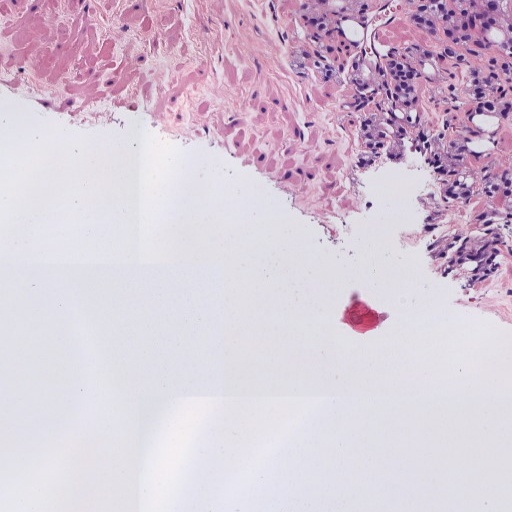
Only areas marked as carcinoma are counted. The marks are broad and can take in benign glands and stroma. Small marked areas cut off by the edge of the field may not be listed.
Prostate biopsy, hematoxylin and eosin, 10×.
Diagnosis: adenocarcinoma
Gleason pattern 4: about 45% of the tissue